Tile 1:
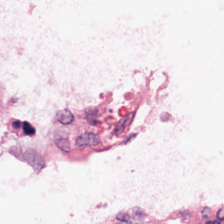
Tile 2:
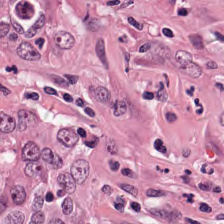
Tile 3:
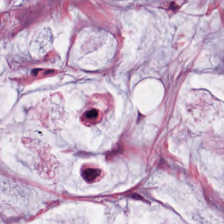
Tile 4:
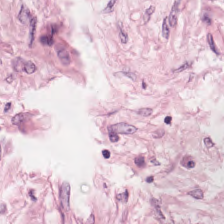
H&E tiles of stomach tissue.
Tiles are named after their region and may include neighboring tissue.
Tile 1: mucin.
Tile 2: tumor epithelium.
Tile 3: mucin.
Tile 4: stroma.